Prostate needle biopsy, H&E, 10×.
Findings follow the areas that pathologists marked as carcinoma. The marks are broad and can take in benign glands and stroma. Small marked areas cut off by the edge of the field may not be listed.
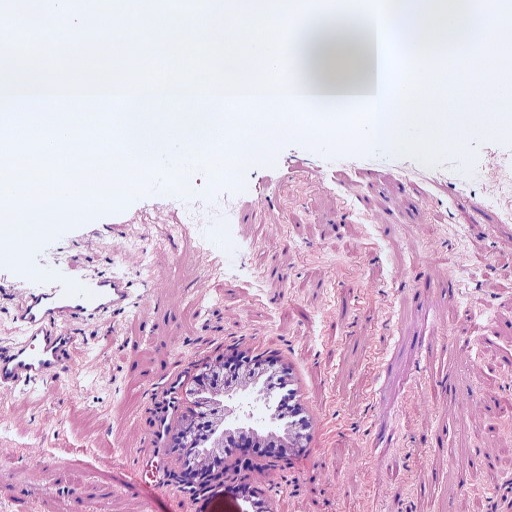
Benign prostatic tissue; no carcinoma.